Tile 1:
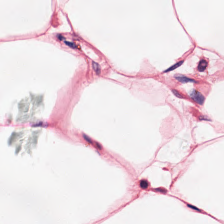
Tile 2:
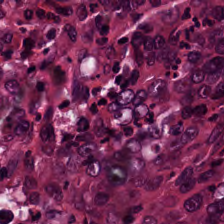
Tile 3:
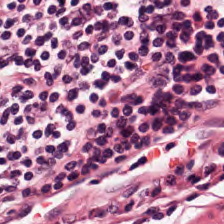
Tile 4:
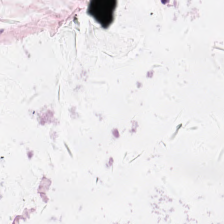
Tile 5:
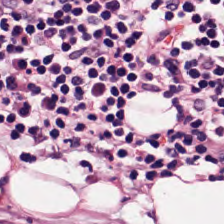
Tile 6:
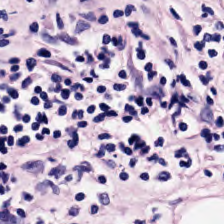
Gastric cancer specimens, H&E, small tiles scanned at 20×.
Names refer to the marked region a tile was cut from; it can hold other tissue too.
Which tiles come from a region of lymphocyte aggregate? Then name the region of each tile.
Tiles 3, 5 and 6.
Tile 1: adipose tissue.
Tile 2: tumor epithelium.
Tile 3: lymphocyte aggregate.
Tile 4: mucin.
Tile 5: lymphocyte aggregate.
Tile 6: lymphocyte aggregate.